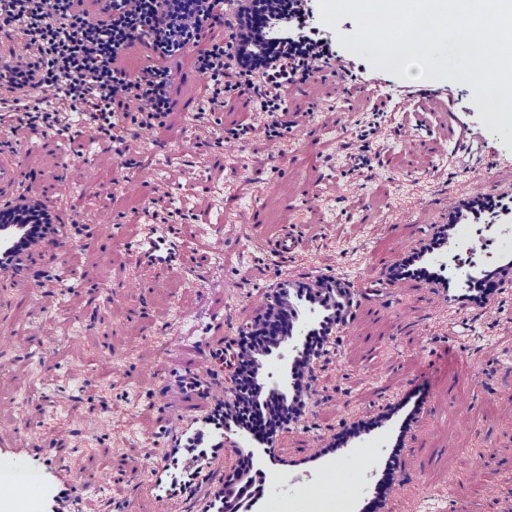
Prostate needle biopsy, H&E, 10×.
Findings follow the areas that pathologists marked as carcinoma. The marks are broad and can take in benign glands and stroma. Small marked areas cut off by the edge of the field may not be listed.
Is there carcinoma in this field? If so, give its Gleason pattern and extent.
Benign prostatic tissue; no carcinoma.